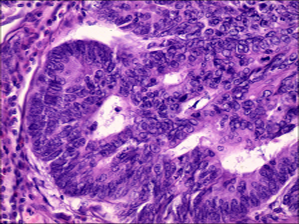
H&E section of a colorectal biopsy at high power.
Impression: adenocarcinoma.